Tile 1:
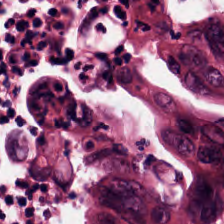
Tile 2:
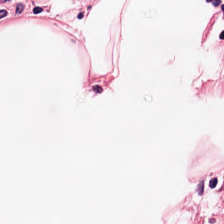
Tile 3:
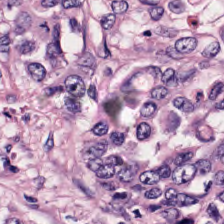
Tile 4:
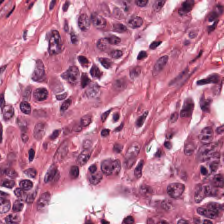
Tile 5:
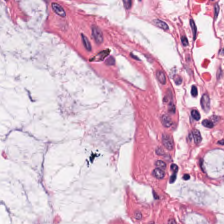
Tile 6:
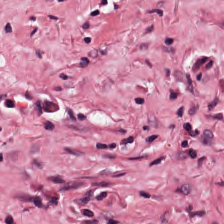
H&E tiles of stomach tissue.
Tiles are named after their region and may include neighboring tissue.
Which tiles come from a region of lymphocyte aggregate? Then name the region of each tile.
None of them.
Tile 1: tumor epithelium.
Tile 2: adipose tissue.
Tile 3: tumor epithelium.
Tile 4: tumor epithelium.
Tile 5: mucin.
Tile 6: stroma.